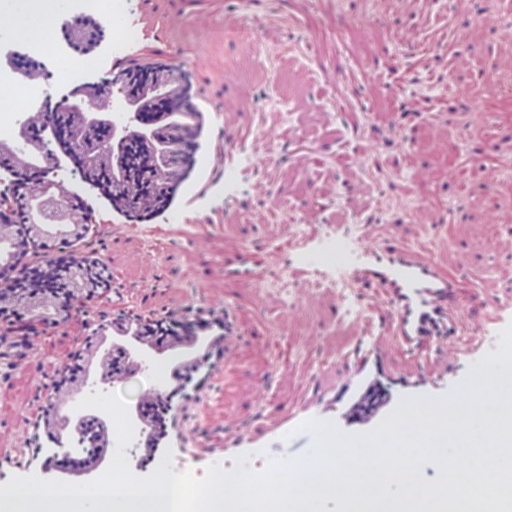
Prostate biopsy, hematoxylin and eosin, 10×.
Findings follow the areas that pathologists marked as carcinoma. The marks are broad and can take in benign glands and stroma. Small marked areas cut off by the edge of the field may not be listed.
Benign prostatic tissue; no carcinoma.